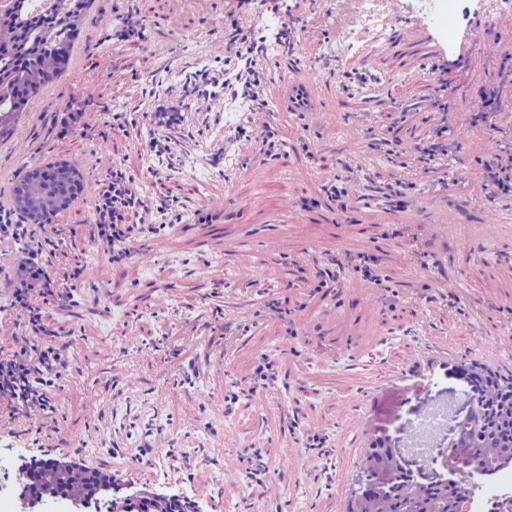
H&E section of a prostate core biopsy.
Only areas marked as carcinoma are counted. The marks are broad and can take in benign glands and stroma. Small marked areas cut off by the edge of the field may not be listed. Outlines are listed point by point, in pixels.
Adenocarcinoma of the prostate, Gleason pattern 4 in about 15% of the tissue.
No cribriform glands.
Pattern 4:
0,0 0,203 15,205 43,231 73,231 91,209 91,194 58,173 29,169 22,157 32,134 69,89 80,17 90,13 91,27 155,42 200,46 200,41 113,16 84,12 84,0
22,471 29,500 67,502 70,511 205,511 193,503 159,496 117,471 95,471 77,464 39,464
511,365 462,358 400,376 338,511 474,511 477,500 484,511 511,511 511,491 485,490 486,478 511,471